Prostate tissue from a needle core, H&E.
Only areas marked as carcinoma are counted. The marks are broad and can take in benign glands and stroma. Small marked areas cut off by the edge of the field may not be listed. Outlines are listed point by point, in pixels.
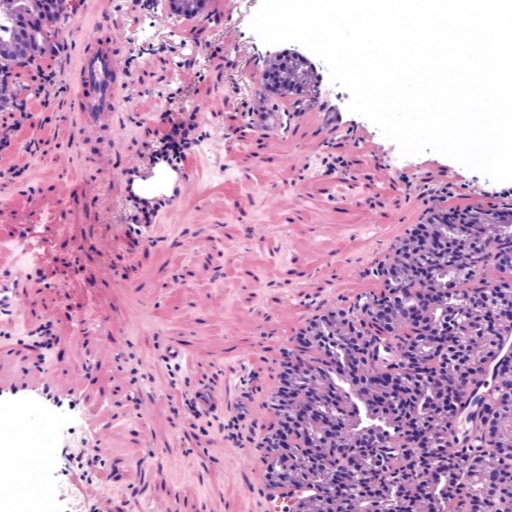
Prostatic adenocarcinoma, Gleason pattern 4 in about 30% of the tissue.
Cribriform pattern: absent.
Pattern 4:
(508, 196) (423, 211) (372, 276) (291, 324) (251, 462) (271, 511) (511, 511) (511, 210) (483, 210)